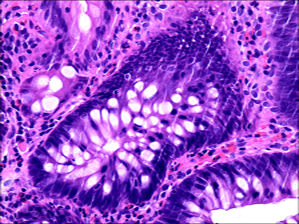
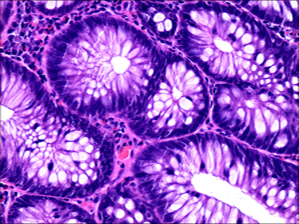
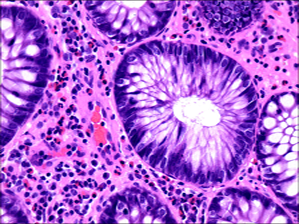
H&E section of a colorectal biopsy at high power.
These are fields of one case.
This is low-grade intraepithelial neoplasia.